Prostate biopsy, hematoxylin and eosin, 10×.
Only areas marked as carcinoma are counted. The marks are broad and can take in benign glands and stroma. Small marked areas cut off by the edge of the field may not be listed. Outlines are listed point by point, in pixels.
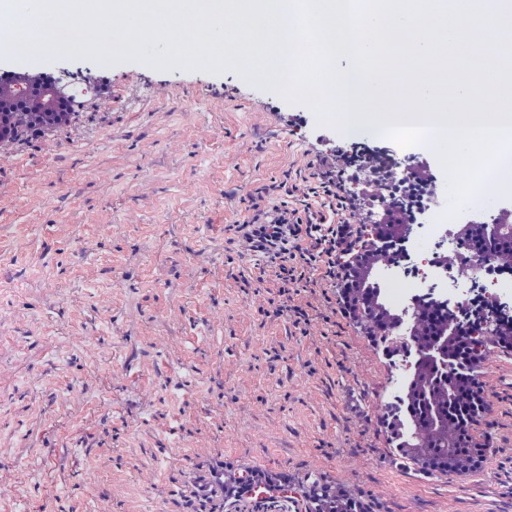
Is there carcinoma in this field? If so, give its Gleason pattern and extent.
Yes: adenocarcinoma, Gleason pattern 4.
Pattern 4 in under 5% of the tissue.
No cribriform glands.
Pattern 4:
35,75 0,74 0,163 43,147 73,116 68,117 73,108 66,105 59,90